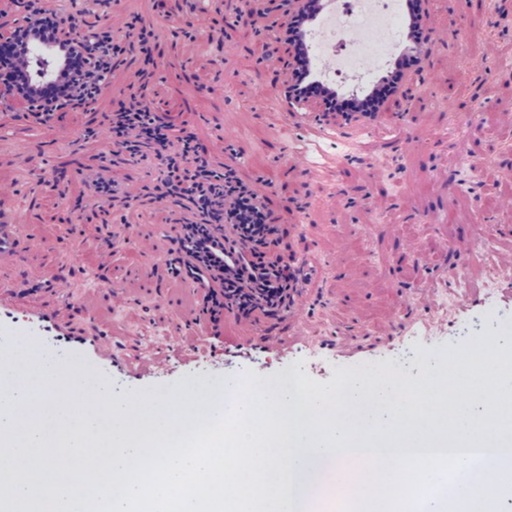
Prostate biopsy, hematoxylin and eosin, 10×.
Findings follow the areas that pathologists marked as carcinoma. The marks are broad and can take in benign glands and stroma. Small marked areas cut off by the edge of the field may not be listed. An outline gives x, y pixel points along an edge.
No carcinoma. Benign prostate.